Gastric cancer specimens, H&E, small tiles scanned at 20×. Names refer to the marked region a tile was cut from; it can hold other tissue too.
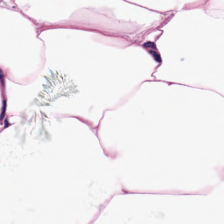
Tissue class: adipose tissue.
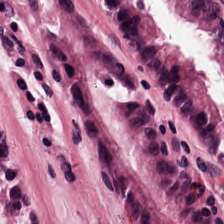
Tissue class: tumor epithelium.
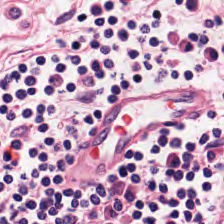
Tissue class: lymphocyte aggregate.
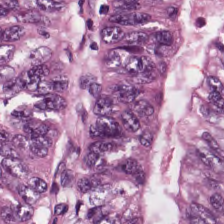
Tissue class: tumor epithelium.
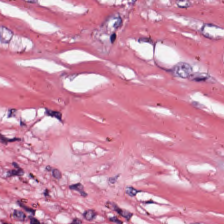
Tissue class: stroma.
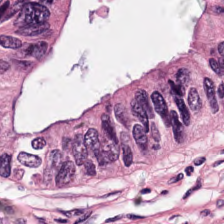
Tissue class: tumor epithelium.
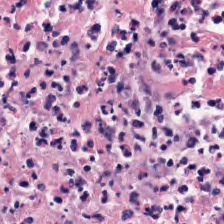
Tissue class: debris.
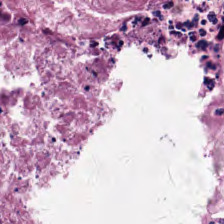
Tissue class: debris.